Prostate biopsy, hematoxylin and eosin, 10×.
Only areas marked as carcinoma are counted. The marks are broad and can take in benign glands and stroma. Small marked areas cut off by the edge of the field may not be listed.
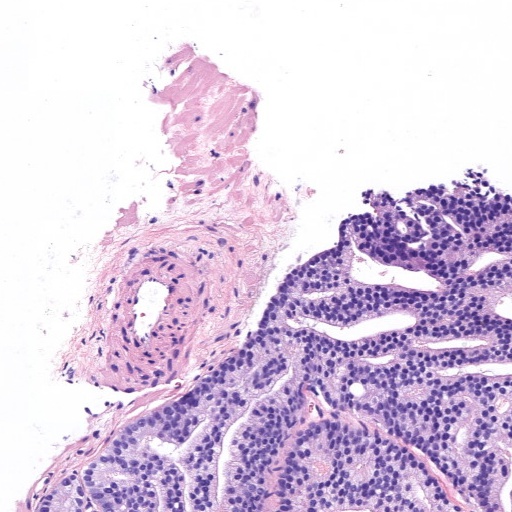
Prostatic adenocarcinoma, Gleason pattern 4 in about 65% of the tissue.
There is a cribriform component.